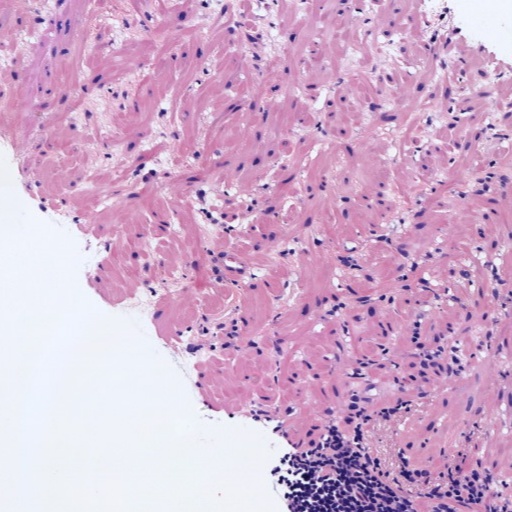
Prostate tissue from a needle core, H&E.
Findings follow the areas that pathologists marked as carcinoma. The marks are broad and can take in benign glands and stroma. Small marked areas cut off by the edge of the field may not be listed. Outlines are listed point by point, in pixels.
No carcinoma. Benign prostate.